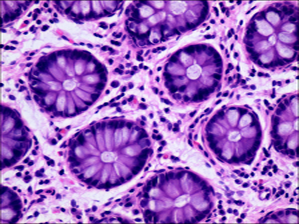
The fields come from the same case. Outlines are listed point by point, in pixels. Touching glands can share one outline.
Colorectal biopsy, H&E, 400×.
Crypts in the picture above:
0,105 0,169 9,167 18,161 30,146 30,139 25,133 19,116 9,107
0,185 0,223 16,223 21,216 20,199 15,192 6,186
62,49 39,58 30,70 29,84 40,106 56,116 71,117 97,98 107,71 88,51
53,0 59,12 76,23 111,16 122,4 122,0
134,122 106,120 74,134 69,140 71,171 97,188 114,187 131,179 152,153 145,131
126,26 137,45 166,40 171,35 195,29 207,14 206,0 132,0 126,8
205,181 185,168 153,176 142,191 145,222 197,223 212,206
208,43 184,47 170,57 163,75 173,97 190,102 202,101 214,91 222,63 218,53
220,109 206,125 207,139 213,152 221,161 250,163 260,141 260,125 256,114 248,108
287,2 271,4 257,12 246,25 246,48 250,59 261,67 274,68 298,60 298,7
287,93 272,115 271,142 276,150 298,156 298,94
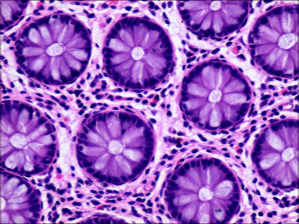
Crypts in the picture above:
0,103 0,166 20,174 41,171 54,153 49,120 27,104
0,171 0,223 36,223 40,204 27,182
25,22 16,41 17,61 29,76 45,83 74,81 85,68 90,53 90,36 86,28 68,15 50,15
91,115 78,132 79,164 99,179 115,184 137,178 153,149 150,128 129,112
124,18 112,27 103,45 108,75 127,88 153,88 171,63 171,44 157,24 140,17
221,161 214,158 188,161 167,180 164,194 177,223 229,223 238,202 238,184
177,0 183,20 205,36 225,35 238,29 248,9 248,0
210,60 196,66 183,79 180,104 191,121 220,130 242,120 249,105 250,89 241,72 219,60
298,5 266,11 250,32 251,55 268,73 288,78 298,75
280,119 265,126 256,136 251,156 264,180 274,186 298,187 298,120
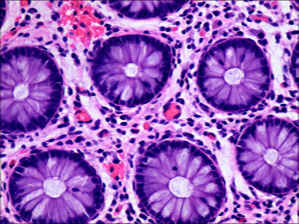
Crypts in the picture above:
43,50 25,46 0,52 1,130 42,128 57,116 63,98 61,76
19,163 10,176 9,196 28,223 87,223 99,208 100,179 79,154 41,151
111,37 92,57 94,85 118,104 137,104 157,94 170,68 170,54 164,45 145,35
109,0 113,9 134,19 173,12 187,2 187,0
151,144 136,167 135,187 141,205 163,223 213,221 224,189 207,156 186,141
251,39 232,38 211,45 199,61 197,83 212,106 234,112 264,99 270,81 267,61
255,119 238,138 239,170 261,191 285,194 298,185 298,127 278,118
Findings: benign colorectal glands without dysplasia.